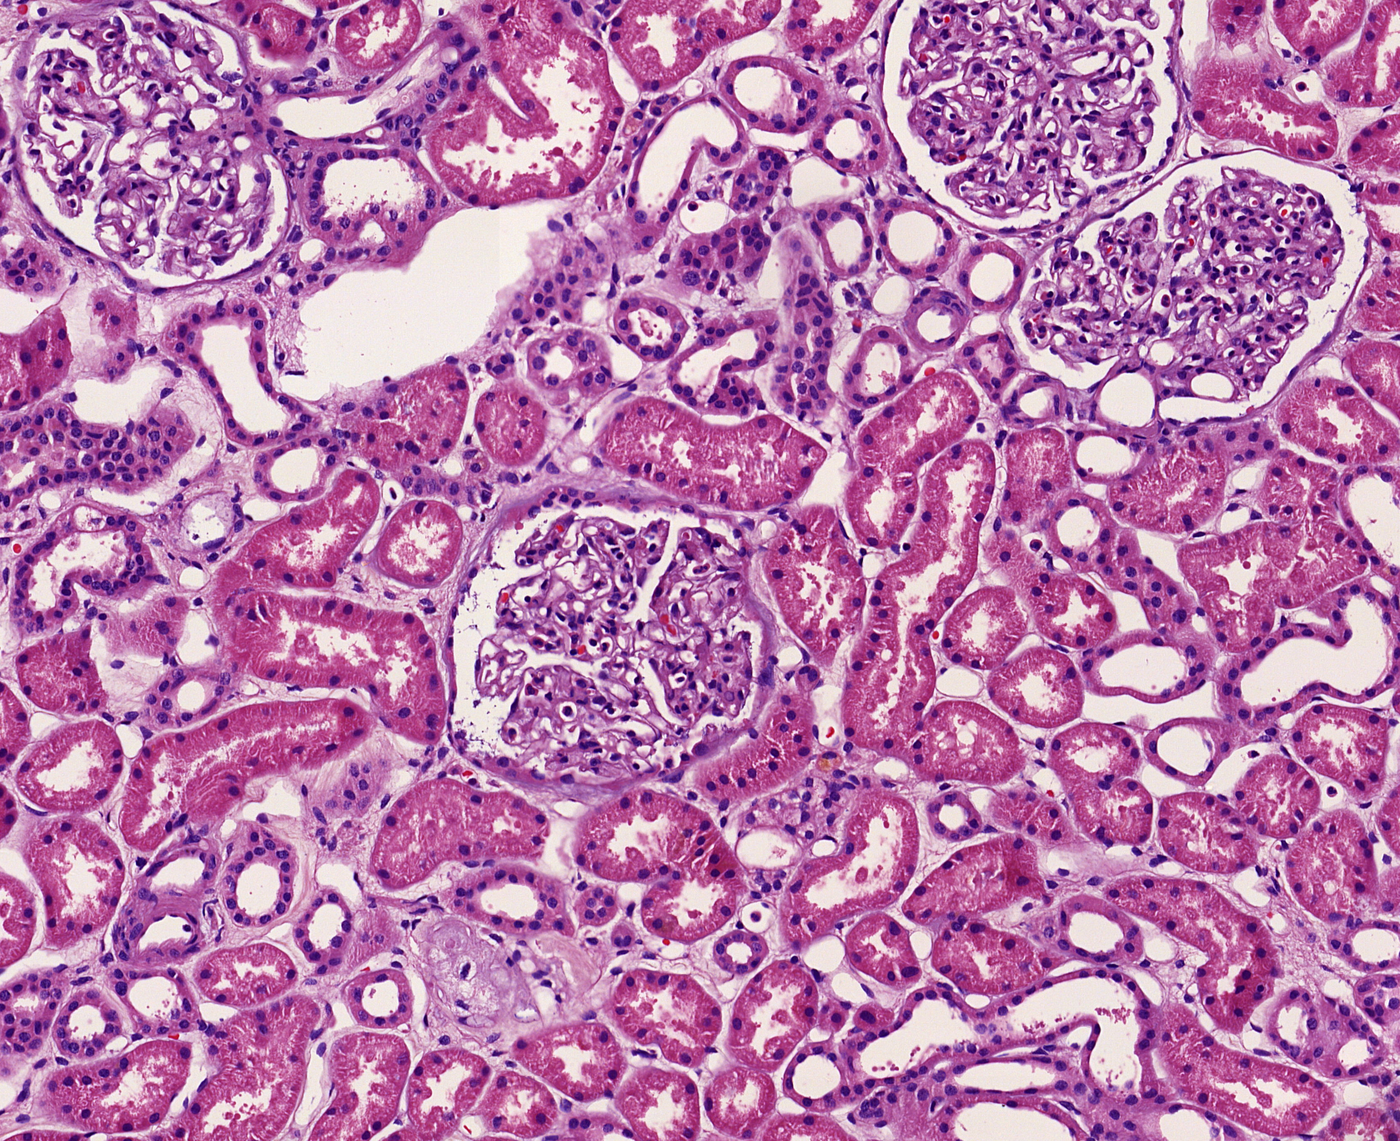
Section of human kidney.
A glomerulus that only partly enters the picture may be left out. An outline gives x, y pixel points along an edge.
4 glomeruli, none sclerosed.
Normal:
- 73,0 21,46 6,100 6,166 27,224 66,271 121,301 239,292 284,255 301,135 286,75 255,27 210,0 (cut by the edge)
- 762,535 693,483 533,485 470,539 428,610 427,692 468,760 548,786 634,786 710,760 766,698
- 869,55 928,208 1002,241 1083,217 1149,175 1193,101 1174,0 893,0 (cut by the edge)
- 1387,236 1353,161 1274,142 1192,161 1049,246 998,309 1008,360 1069,412 1136,432 1231,422 1303,375